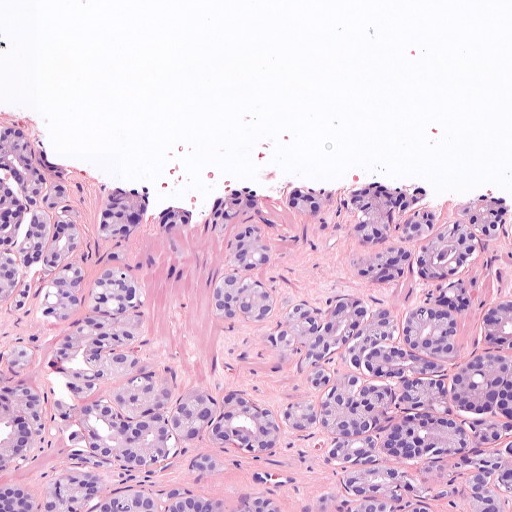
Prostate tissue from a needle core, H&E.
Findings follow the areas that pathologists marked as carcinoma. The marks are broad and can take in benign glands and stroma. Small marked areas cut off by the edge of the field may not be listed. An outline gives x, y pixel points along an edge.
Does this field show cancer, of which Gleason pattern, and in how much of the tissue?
Yes: prostatic adenocarcinoma, Gleason pattern 4.
Pattern 4 in about 50% of the tissue.
No cribriform glands.
Pattern 4:
7,127 0,131 0,306 25,292 34,269 50,274 38,290 31,331 3,341 0,511 87,511 112,480 180,459 222,406 206,389 187,390 178,370 117,350 148,330 139,307 145,274 135,261 100,270 76,258 85,220 75,191 44,179 29,136
234,227 223,250 228,276 208,310 217,322 246,317 269,329 272,356 297,361 294,375 318,404 315,430 336,442 325,465 344,472 347,511 511,511 498,485 506,461 492,451 502,425 456,418 452,371 403,358 399,324 383,306 328,290 294,293 271,254